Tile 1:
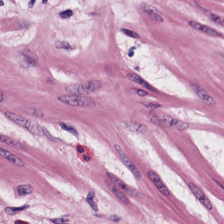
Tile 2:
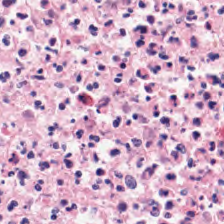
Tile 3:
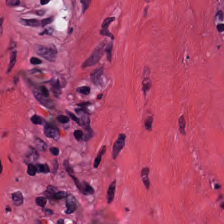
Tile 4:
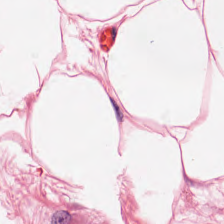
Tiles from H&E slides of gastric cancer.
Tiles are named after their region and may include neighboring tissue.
Tile 1: smooth muscle.
Tile 2: debris.
Tile 3: smooth muscle.
Tile 4: adipose tissue.